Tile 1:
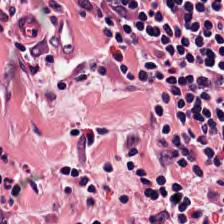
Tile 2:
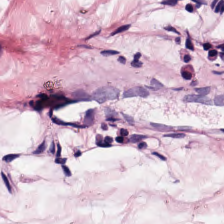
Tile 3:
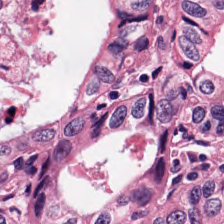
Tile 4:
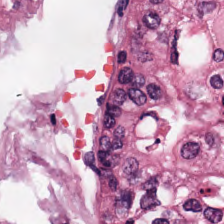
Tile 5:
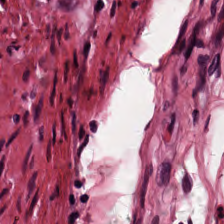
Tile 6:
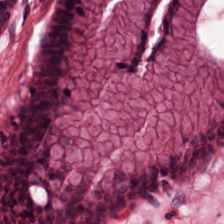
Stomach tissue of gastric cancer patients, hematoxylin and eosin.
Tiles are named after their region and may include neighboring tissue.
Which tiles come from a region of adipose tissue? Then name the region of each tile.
None of them.
Tile 1: lymphocyte aggregate.
Tile 2: stroma.
Tile 3: tumor epithelium.
Tile 4: tumor epithelium.
Tile 5: smooth muscle.
Tile 6: normal gastric mucosa.